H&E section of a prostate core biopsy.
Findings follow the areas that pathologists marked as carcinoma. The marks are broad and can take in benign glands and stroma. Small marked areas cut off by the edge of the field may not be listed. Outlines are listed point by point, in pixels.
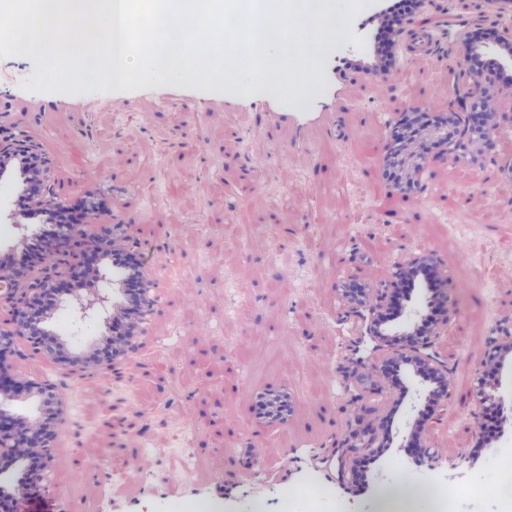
Benign prostatic tissue; no carcinoma.